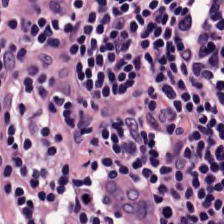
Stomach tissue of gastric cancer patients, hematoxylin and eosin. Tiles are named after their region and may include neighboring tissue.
Tissue type: lymphocyte aggregate.
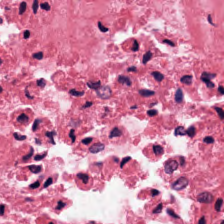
Tissue type: debris.
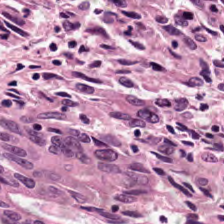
Tissue type: stroma.
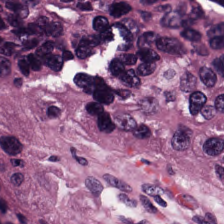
Tissue type: tumor epithelium.
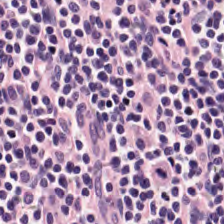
Tissue type: lymphocyte aggregate.
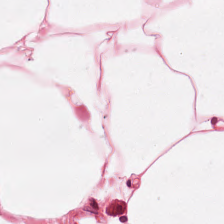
Tissue type: adipose tissue.